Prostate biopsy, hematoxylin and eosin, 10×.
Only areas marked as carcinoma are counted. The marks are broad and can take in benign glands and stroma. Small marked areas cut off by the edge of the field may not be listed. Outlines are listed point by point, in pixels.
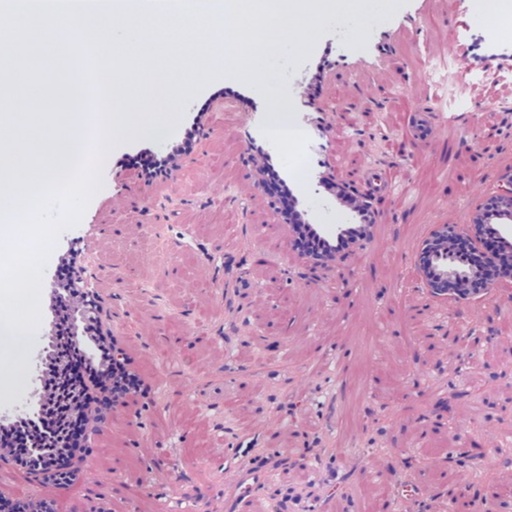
Benign prostatic tissue; no carcinoma.